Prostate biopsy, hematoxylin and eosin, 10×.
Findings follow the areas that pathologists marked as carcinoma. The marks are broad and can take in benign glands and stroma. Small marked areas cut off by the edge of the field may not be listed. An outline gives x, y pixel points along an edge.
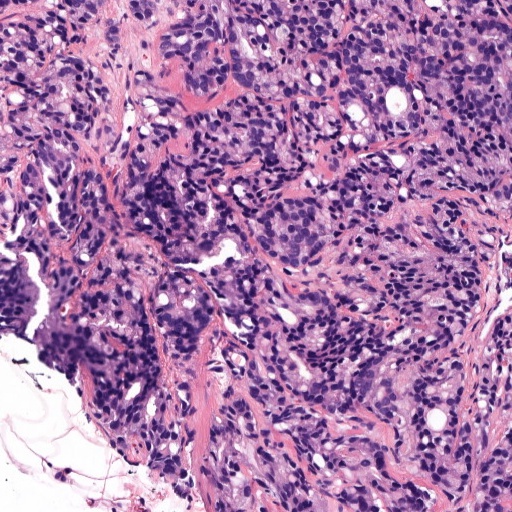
Diagnosis: adenocarcinoma of the prostate
Gleason pattern 4: about 60% of the tissue
Cribriform pattern: absent.
Pattern 4:
(179, 0) (153, 37) (157, 58) (180, 64) (186, 96) (207, 96) (228, 78) (235, 85) (189, 119) (187, 155) (205, 167) (258, 155) (229, 197) (269, 259) (303, 268) (409, 200) (436, 197) (409, 220) (367, 234) (388, 273) (383, 312) (395, 321) (385, 331) (342, 312) (322, 288) (293, 295) (232, 229) (212, 182) (220, 170) (163, 162) (125, 188) (135, 230) (183, 269) (150, 298) (168, 355) (192, 364) (215, 319) (257, 349) (244, 379) (270, 430) (262, 432) (245, 391) (220, 400) (204, 425) (208, 494) (218, 511) (253, 511) (259, 485) (270, 482) (289, 511) (337, 511) (334, 504) (429, 511) (433, 496) (424, 485) (439, 492) (427, 477) (476, 466) (471, 426) (459, 425) (462, 362) (433, 355) (457, 340) (482, 297) (462, 215) (448, 196) (497, 195) (511, 177) (511, 31) (499, 5)